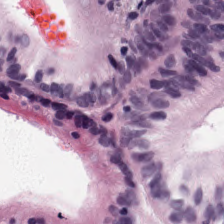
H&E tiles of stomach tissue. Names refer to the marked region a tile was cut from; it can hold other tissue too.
Tissue class: tumor epithelium.
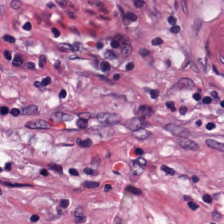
Tissue class: stroma.
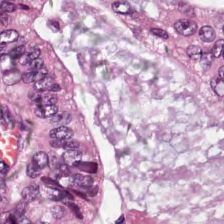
Tissue class: tumor epithelium.
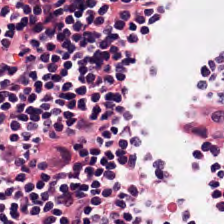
Tissue class: lymphocyte aggregate.
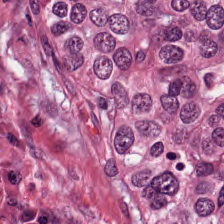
Tissue class: tumor epithelium.
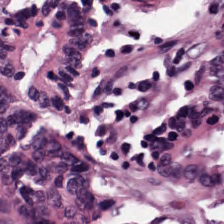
Tissue class: tumor epithelium.